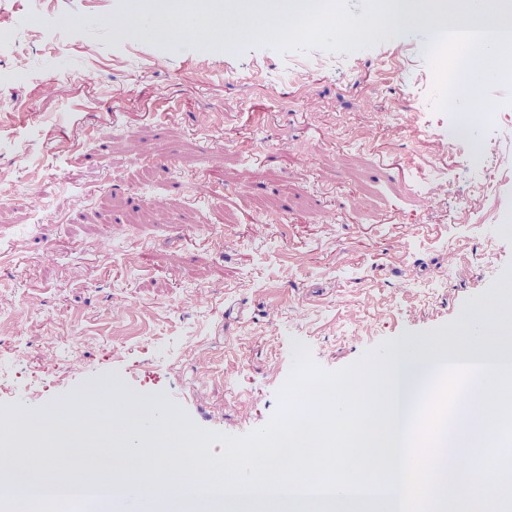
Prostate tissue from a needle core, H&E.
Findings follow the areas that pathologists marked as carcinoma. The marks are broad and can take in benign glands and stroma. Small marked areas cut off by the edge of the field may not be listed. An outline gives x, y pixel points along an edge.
No carcinoma. Benign prostate.